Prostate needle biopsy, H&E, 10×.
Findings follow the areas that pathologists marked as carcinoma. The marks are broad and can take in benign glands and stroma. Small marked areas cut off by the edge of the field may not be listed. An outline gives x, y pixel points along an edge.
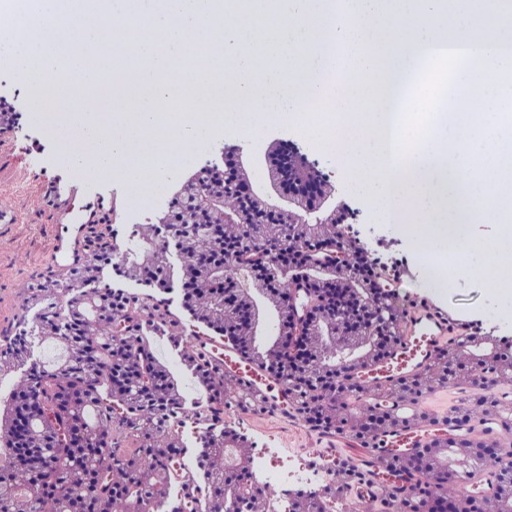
Prostatic adenocarcinoma, Gleason pattern 4 in nearly all of the tissue.
No cribriform glands.
Pattern 4:
(511, 349) (277, 152) (265, 190) (225, 156) (131, 232) (68, 204) (0, 333) (0, 511) (511, 511)